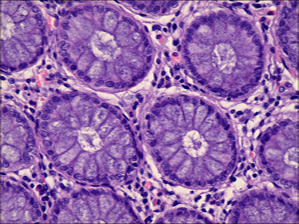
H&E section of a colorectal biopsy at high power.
Impression: normal mucosa.